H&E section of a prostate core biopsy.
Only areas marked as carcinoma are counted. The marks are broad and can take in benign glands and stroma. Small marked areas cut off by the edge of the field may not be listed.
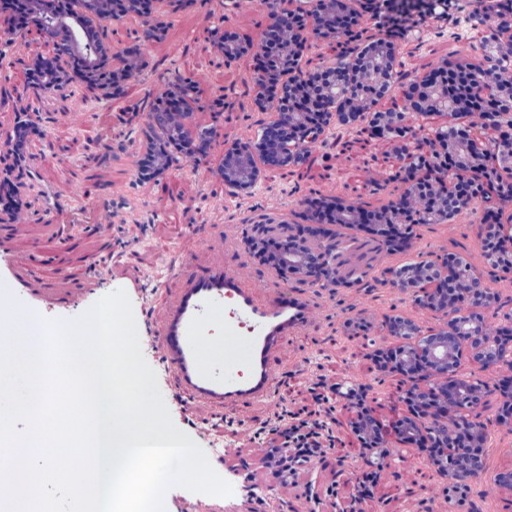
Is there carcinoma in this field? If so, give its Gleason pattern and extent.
Yes: adenocarcinoma of the prostate, Gleason pattern 4.
Pattern 4 in nearly all of the tissue.